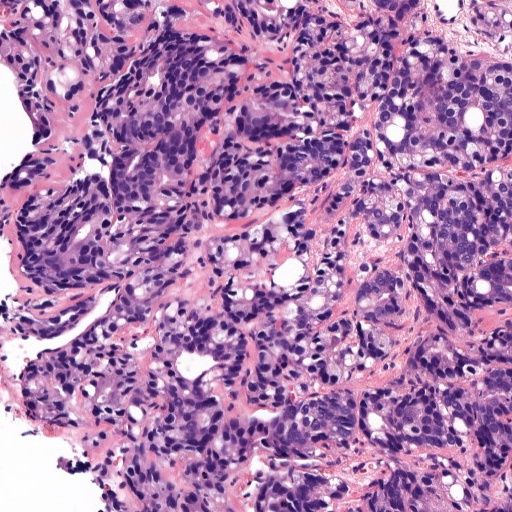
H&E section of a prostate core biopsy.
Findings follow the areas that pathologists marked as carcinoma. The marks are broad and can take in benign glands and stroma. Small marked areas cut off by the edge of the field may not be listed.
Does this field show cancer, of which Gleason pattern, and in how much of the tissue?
Yes: prostatic adenocarcinoma, Gleason pattern 4.
Pattern 4 in about 40% of the tissue.